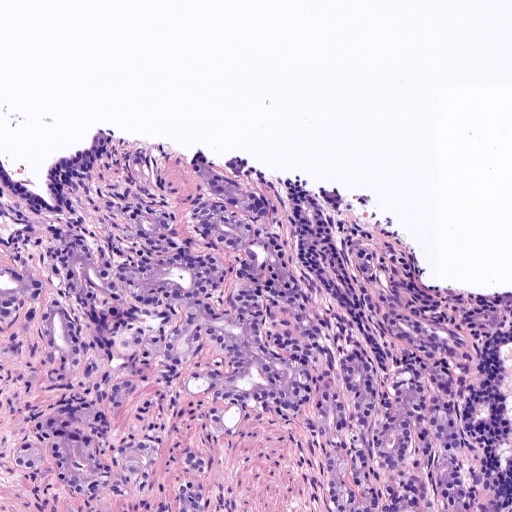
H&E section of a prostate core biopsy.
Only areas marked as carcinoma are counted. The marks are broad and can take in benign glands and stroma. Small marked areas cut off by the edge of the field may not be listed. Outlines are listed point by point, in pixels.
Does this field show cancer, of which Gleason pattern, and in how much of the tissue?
Yes: adenocarcinoma of the prostate, Gleason pattern 4.
Pattern 4 in about 60% of the tissue.
Pattern 4:
0,266 0,319 38,307 39,340 67,378 46,466 78,511 439,511 408,400 280,252 264,204 212,162 181,157 197,200 188,243 153,207 126,203 114,262 57,237 41,268